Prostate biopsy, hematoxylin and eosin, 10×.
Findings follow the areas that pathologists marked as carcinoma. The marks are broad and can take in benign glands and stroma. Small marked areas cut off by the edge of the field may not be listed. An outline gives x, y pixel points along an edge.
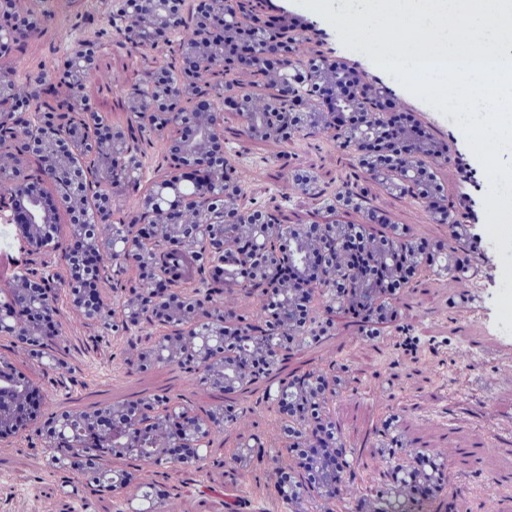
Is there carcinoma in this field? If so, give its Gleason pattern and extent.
Yes: adenocarcinoma of the prostate, Gleason pattern 4.
Pattern 4 in about 85% of the tissue.
Pattern 4:
0,358 0,439 19,437 42,418 46,401 25,371
0,0 0,351 60,391 46,464 148,511 226,474 315,511 441,511 441,450 333,416 374,332 482,258 434,127 286,0